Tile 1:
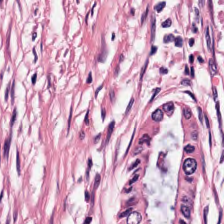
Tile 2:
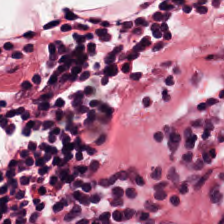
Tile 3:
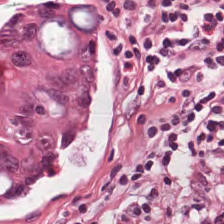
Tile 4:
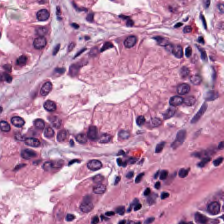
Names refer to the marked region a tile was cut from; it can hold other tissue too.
H&E tiles of stomach tissue.
Tile 1: stroma.
Tile 2: lymphocyte aggregate.
Tile 3: tumor epithelium.
Tile 4: normal gastric mucosa.